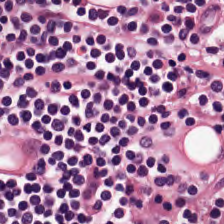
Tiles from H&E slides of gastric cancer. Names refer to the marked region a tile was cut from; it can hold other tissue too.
Tissue class: lymphocyte aggregate.
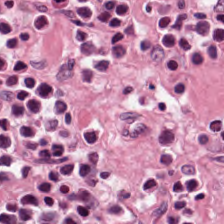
Tissue class: lymphocyte aggregate.
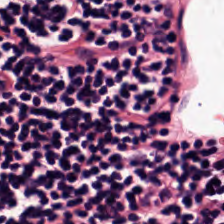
Tissue class: lymphocyte aggregate.
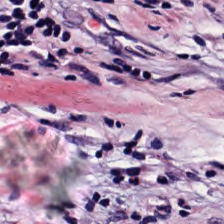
Tissue class: stroma.
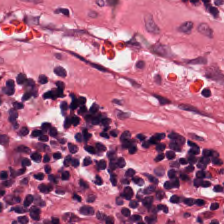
Tissue class: lymphocyte aggregate.
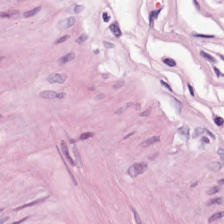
Tissue class: smooth muscle.